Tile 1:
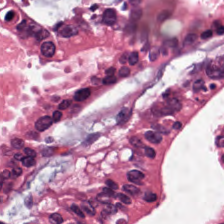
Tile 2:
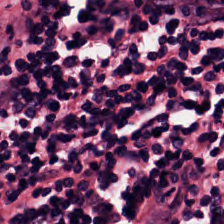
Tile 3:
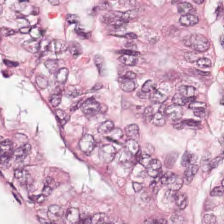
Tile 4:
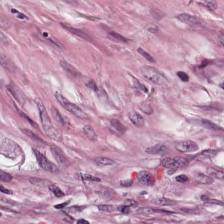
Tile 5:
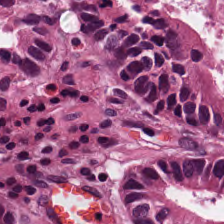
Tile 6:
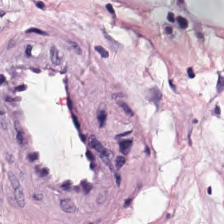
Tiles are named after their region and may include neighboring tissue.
H&E tiles of stomach tissue.
Tile 1: tumor epithelium.
Tile 2: lymphocyte aggregate.
Tile 3: tumor epithelium.
Tile 4: stroma.
Tile 5: tumor epithelium.
Tile 6: stroma.